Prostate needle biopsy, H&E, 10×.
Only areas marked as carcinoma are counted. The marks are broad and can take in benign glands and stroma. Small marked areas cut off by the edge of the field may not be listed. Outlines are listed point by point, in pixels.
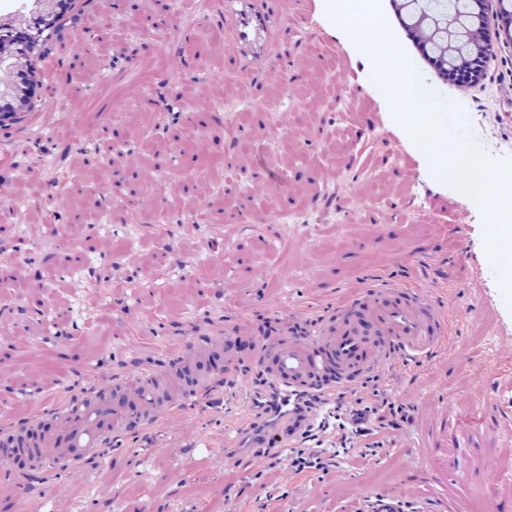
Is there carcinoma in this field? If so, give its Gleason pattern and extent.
Benign prostatic tissue; no carcinoma.